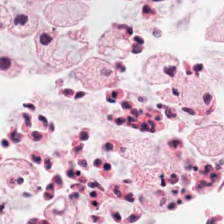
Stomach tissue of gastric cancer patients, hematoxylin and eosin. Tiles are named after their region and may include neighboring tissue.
Tissue class: debris.